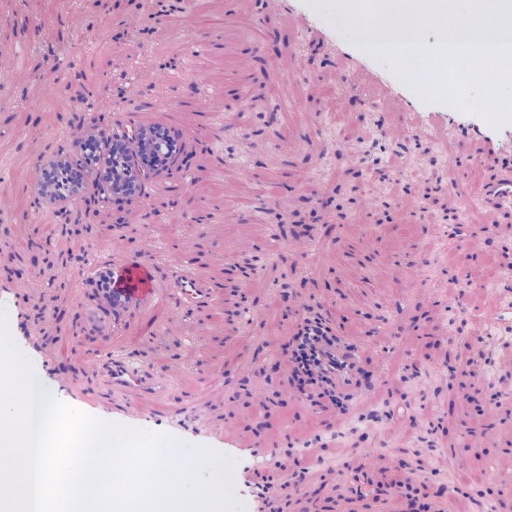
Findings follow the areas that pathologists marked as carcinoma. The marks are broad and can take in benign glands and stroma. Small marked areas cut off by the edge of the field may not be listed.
Prostate biopsy, hematoxylin and eosin, 10×.
Benign prostatic tissue; no carcinoma.